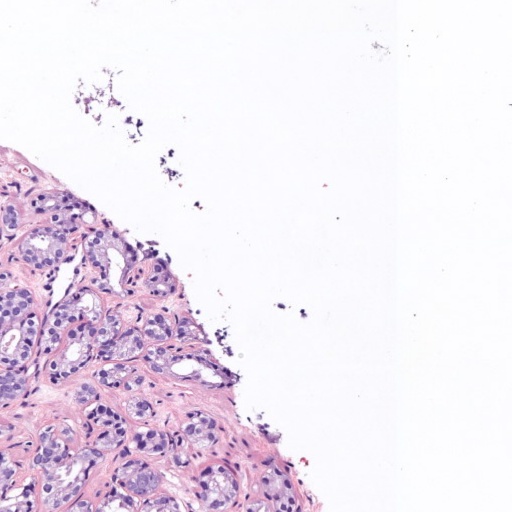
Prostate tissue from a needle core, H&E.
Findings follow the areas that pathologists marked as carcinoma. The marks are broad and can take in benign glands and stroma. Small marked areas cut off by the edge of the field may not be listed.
Adenocarcinoma of the prostate, Gleason pattern 4 in about 45% of the tissue.
Cribriform pattern: absent.